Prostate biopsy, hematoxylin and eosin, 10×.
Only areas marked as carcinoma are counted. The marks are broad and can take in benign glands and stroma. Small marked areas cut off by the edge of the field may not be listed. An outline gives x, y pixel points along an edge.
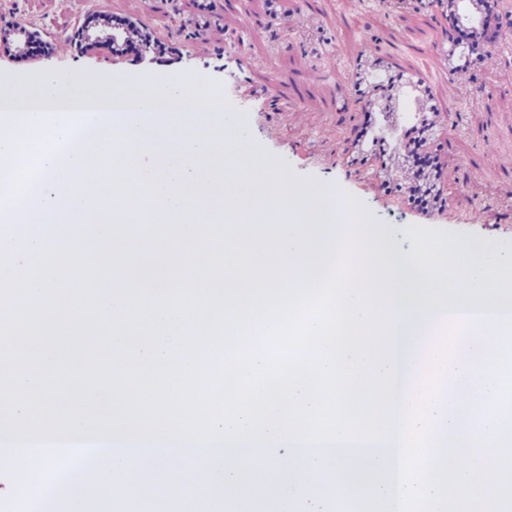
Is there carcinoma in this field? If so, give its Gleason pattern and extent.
Yes: adenocarcinoma, Gleason pattern 4.
Pattern 4 in about 35% of the tissue.
Pattern 4:
(157, 37) (153, 34) (141, 34) (124, 29) (118, 23) (103, 24) (97, 21) (89, 21) (84, 26) (75, 28) (74, 31) (71, 30) (72, 32) (61, 44) (49, 46) (37, 37) (25, 32) (8, 30) (0, 33) (0, 60) (14, 59) (15, 61) (39, 62) (50, 56) (66, 54) (67, 52) (138, 48) (156, 44)
(511, 0) (400, 0) (408, 23) (363, 52) (352, 92) (355, 138) (346, 164) (353, 174) (401, 191) (424, 211) (443, 204) (450, 176) (436, 146) (436, 105) (428, 85) (411, 74) (409, 60) (424, 38) (447, 27) (442, 56) (450, 72) (495, 72) (496, 46) (511, 42)